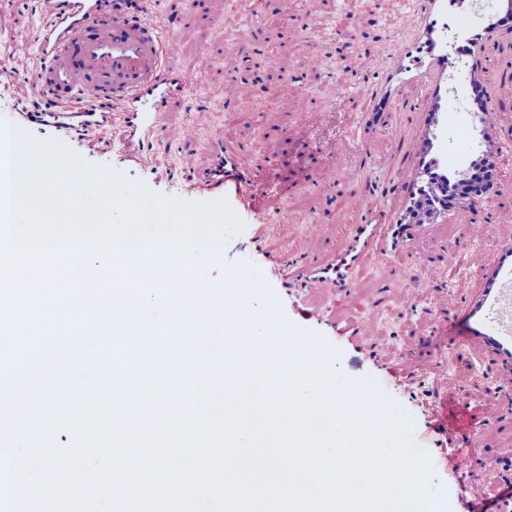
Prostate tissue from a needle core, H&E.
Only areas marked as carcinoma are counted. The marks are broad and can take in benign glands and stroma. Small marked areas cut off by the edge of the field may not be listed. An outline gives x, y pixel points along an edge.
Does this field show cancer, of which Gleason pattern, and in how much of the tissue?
No carcinoma. Benign prostate.